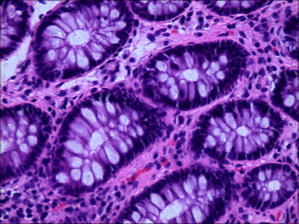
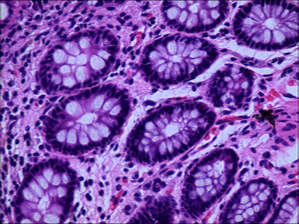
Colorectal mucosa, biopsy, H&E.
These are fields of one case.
The tissue shows bland colorectal crypts without dysplasia.